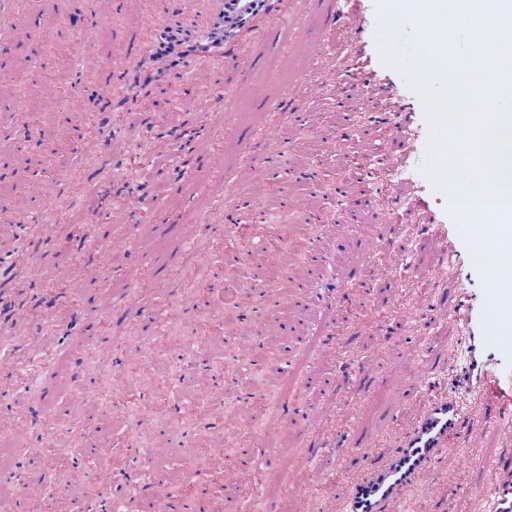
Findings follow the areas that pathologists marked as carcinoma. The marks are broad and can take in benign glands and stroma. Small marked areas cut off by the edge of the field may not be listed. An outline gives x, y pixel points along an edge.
Prostate tissue from a needle core, H&E.
Benign prostatic tissue; no carcinoma.